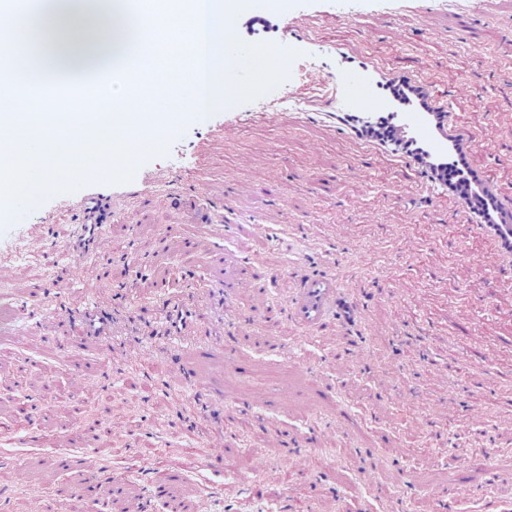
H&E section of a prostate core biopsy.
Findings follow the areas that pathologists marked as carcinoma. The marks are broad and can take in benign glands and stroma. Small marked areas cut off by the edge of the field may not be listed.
No carcinoma. Benign prostate.